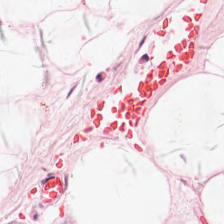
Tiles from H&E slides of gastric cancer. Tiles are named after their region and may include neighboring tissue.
Tissue class: adipose tissue.
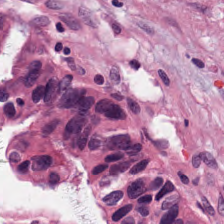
Tissue class: tumor epithelium.
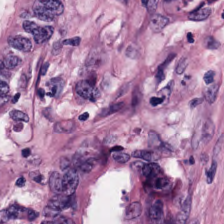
Tissue class: tumor epithelium.
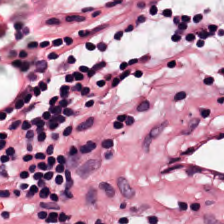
Tissue class: lymphocyte aggregate.
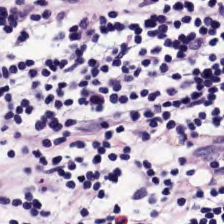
Tissue class: lymphocyte aggregate.
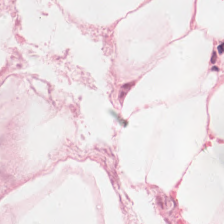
Tissue class: adipose tissue.
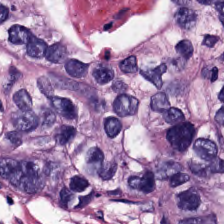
Tissue class: tumor epithelium.
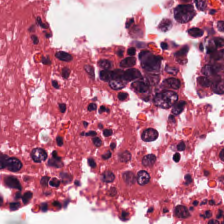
Tissue class: debris.